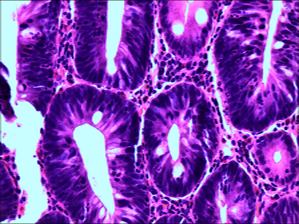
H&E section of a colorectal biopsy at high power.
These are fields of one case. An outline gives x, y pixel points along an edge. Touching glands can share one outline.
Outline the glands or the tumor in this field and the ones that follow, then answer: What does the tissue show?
Glands in the picture above:
0,76 0,111 8,120 14,116 14,113 9,104 9,86 4,78
0,162 0,221 6,218 13,217 16,214 18,202 16,196 12,191 12,183 8,176 8,172 3,164
61,0 50,0 40,8 38,13 20,25 22,44 19,48 20,70 28,85 41,88 40,95 33,102 41,114 44,113 51,94 50,66 54,53 54,27
36,223 69,223 68,219 61,214 56,212 51,212 41,217
60,92 44,125 52,193 76,223 146,223 147,190 133,164 136,109 89,85
75,0 76,68 79,75 88,81 109,83 127,90 138,86 145,76 153,1 125,0 122,34 114,57 116,71 110,74 106,68 104,47 107,0
186,83 159,94 144,115 143,135 150,174 158,188 169,196 183,196 190,191 216,146 210,104 196,87; excluding 174,123 178,126 180,135 179,155 176,160 171,158 166,140 168,130
161,0 161,28 167,43 181,56 194,54 204,45 204,39 211,28 215,1
236,162 221,165 204,183 194,203 195,223 251,223 255,196 248,175
298,0 282,0 264,84 263,38 271,0 238,0 224,21 214,54 225,86 226,114 237,128 261,130 298,106
260,137 257,140 257,154 268,177 275,182 289,181 298,167 298,158 291,138 280,132
298,201 292,198 278,199 266,210 262,223 298,223
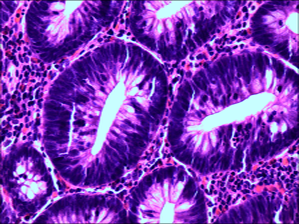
Glands in the picture above:
16,0 0,0 0,31 3,23 7,20 17,5
32,147 19,147 7,154 0,173 0,184 11,195 19,215 39,209 54,189 40,154
30,48 52,63 71,55 117,16 122,0 31,0 26,14
203,196 183,169 169,166 139,181 127,209 116,198 76,193 54,203 33,223 206,223
132,43 86,53 49,88 43,144 68,181 112,182 135,166 155,134 166,76 157,59
130,28 165,59 180,60 234,17 242,0 133,0
298,74 255,52 206,61 181,83 171,108 168,138 175,157 204,174 239,171 245,152 247,171 298,138
298,195 283,202 256,196 220,214 214,223 298,223
268,0 251,17 254,42 271,48 298,66 298,0
Low-grade intraepithelial neoplasia.